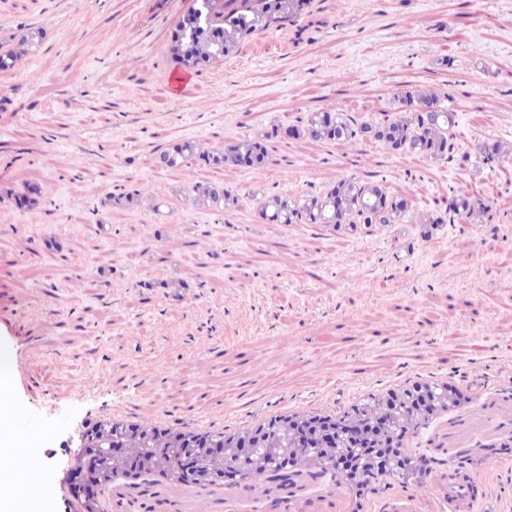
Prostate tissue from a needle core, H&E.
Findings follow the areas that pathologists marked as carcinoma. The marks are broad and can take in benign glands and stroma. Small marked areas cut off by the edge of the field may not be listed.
Diagnosis: adenocarcinoma of the prostate
Gleason pattern 5: about 5% of the tissue
Gleason pattern 4: about 5% of the tissue